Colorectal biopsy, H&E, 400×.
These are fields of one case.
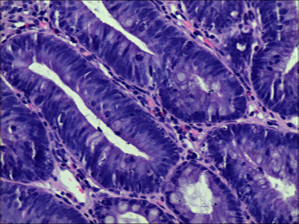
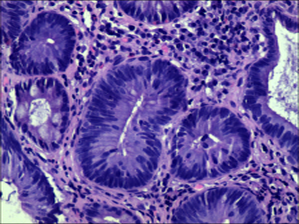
Diagnosis: low-grade dysplasia (intraepithelial neoplasia).